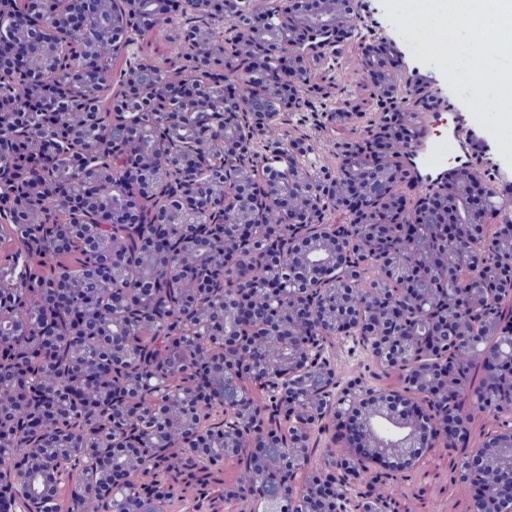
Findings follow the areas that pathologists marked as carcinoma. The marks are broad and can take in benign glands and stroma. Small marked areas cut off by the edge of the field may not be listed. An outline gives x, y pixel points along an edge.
Prostate tissue from a needle core, H&E.
Adenocarcinoma of the prostate, Gleason pattern 4 in nearly all of the tissue.
Pattern 4:
(7, 22) (0, 470) (34, 511) (511, 511) (511, 340) (411, 469) (362, 478) (335, 438) (339, 400) (370, 384) (431, 419) (456, 407) (511, 256) (508, 187) (398, 172) (412, 93) (359, 0) (32, 0)